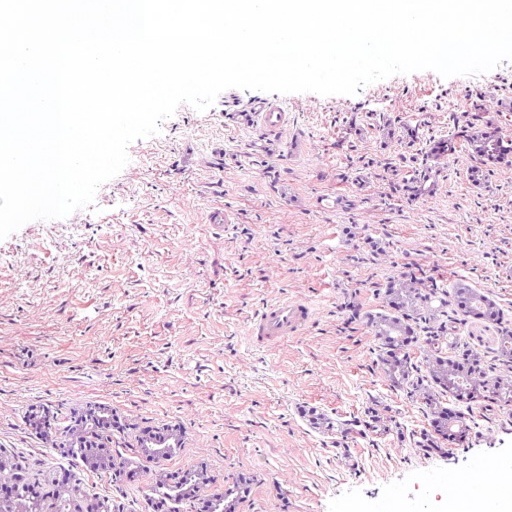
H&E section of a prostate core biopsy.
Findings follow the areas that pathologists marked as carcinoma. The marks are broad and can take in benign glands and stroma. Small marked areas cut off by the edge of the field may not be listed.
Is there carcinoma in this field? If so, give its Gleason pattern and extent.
Yes: adenocarcinoma, Gleason patterns 4 and 3.
Pattern 4 in about 15% and pattern 3 in about 10% of the tissue.